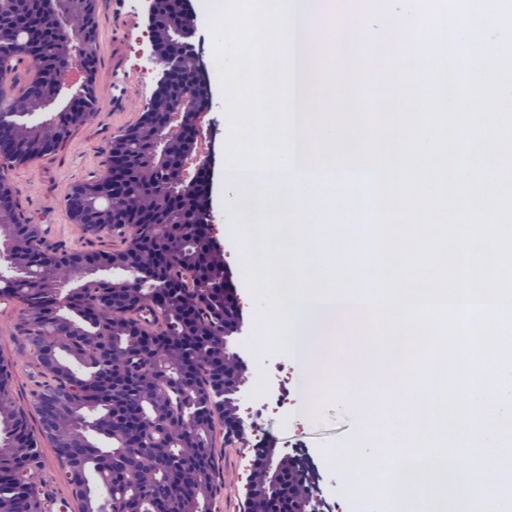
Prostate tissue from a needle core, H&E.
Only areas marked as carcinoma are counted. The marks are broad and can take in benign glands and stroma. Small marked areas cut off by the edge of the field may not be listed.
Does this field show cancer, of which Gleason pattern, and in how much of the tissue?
Yes: prostatic adenocarcinoma, Gleason pattern 4.
Pattern 4 in about 75% of the tissue.
Cribriform glands are present.